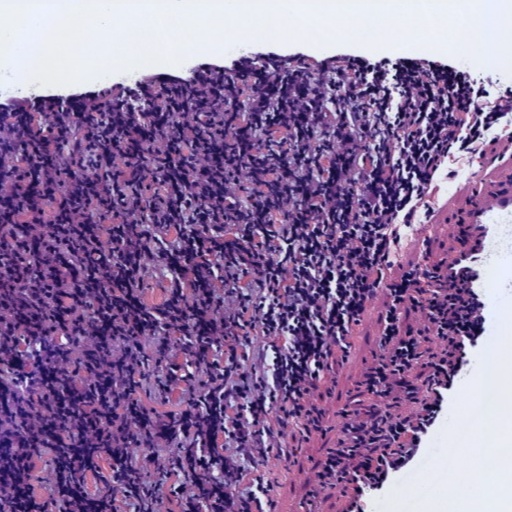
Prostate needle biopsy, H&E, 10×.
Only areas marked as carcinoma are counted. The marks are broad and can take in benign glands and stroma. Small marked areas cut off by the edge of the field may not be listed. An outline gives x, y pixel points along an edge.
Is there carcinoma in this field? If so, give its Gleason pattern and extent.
Yes: prostatic adenocarcinoma, Gleason pattern 5.
Pattern 5 in nearly all of the tissue.
Pattern 5:
492,75 258,48 0,98 0,511 369,511 488,330 486,196 454,182